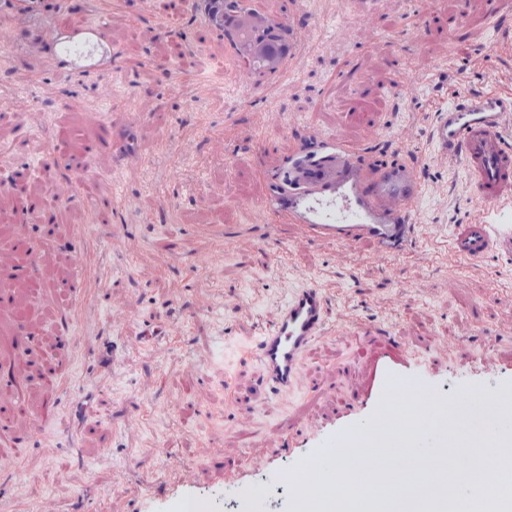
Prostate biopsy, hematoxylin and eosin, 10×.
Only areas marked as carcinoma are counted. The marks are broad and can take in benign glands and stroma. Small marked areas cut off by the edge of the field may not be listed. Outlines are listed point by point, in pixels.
Adenocarcinoma, Gleason pattern 4 in under 5% and pattern 3 in under 5% of the tissue.
Cribriform pattern: absent.
Pattern 4:
205,1 212,15 211,17 230,43 234,45 234,49 252,68 258,70 276,69 282,67 284,60 287,66 286,63 290,59 292,62 299,47 292,40 286,37 272,23 235,0
385,157 391,166 369,187 368,194 373,205 380,209 394,209 410,203 422,204 423,187 415,174 401,160 394,159 391,153
Pattern 3:
0,0 6,6 39,9 41,16 61,39 56,47 56,51 58,51 58,66 60,66 60,71 66,77 74,80 74,96 69,104 74,106 82,99 82,94 92,70 107,64 111,59 114,50 113,35 92,29 83,31 80,34 71,34 68,31 64,31 62,26 51,15 47,7 48,0